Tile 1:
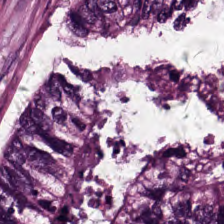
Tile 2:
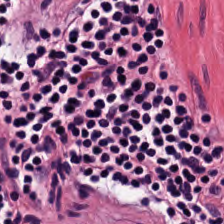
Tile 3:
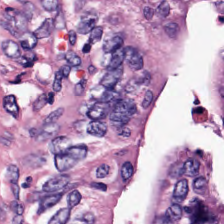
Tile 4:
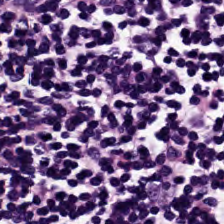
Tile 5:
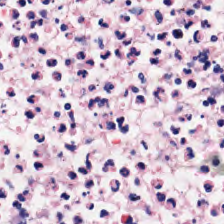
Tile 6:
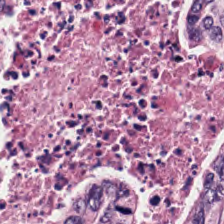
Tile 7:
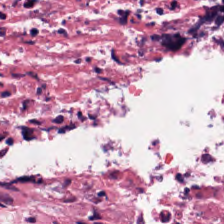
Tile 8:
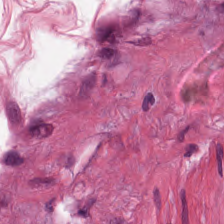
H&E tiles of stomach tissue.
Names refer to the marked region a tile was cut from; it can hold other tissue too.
Tile 1: tumor epithelium.
Tile 2: lymphocyte aggregate.
Tile 3: tumor epithelium.
Tile 4: lymphocyte aggregate.
Tile 5: debris.
Tile 6: debris.
Tile 7: debris.
Tile 8: stroma.